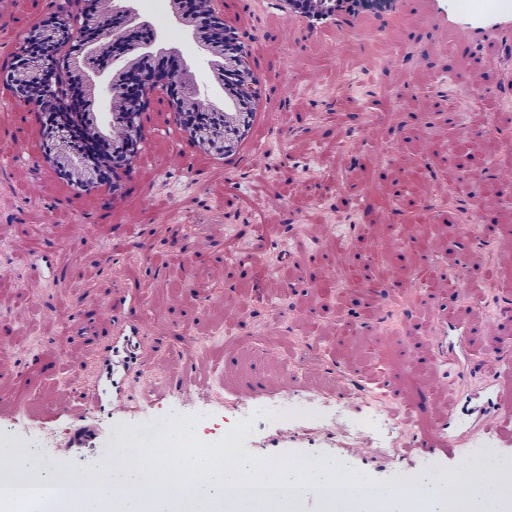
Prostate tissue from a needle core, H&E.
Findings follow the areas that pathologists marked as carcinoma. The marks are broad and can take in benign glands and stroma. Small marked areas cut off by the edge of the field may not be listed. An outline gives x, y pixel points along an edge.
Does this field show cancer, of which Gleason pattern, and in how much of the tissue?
No carcinoma. Benign prostate.